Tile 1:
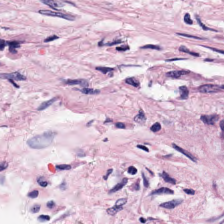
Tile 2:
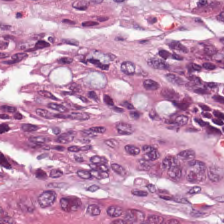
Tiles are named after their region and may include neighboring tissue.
Stomach tissue of gastric cancer patients, hematoxylin and eosin.
Tile 1: stroma.
Tile 2: tumor epithelium.